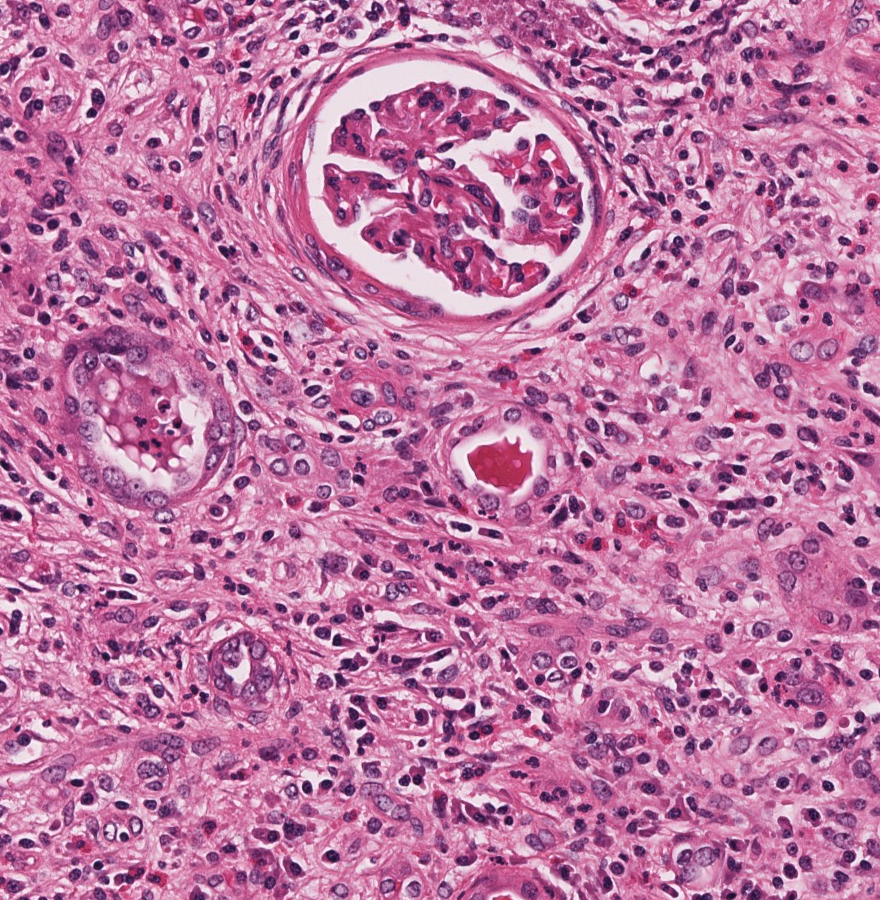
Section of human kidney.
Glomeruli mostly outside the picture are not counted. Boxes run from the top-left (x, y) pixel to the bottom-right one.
2 glomeruli, none sclerotic.
Non-sclerosed:
- (60, 332) to (233, 522)
- (284, 43) to (625, 331)